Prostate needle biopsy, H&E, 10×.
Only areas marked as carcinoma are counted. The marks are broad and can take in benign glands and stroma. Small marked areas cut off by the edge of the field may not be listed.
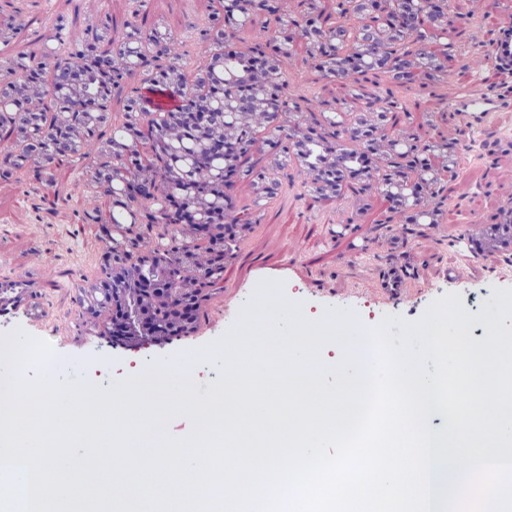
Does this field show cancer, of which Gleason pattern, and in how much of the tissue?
Yes: adenocarcinoma of the prostate, Gleason pattern 4.
Pattern 4 in about 80% of the tissue.
No cribriform glands.